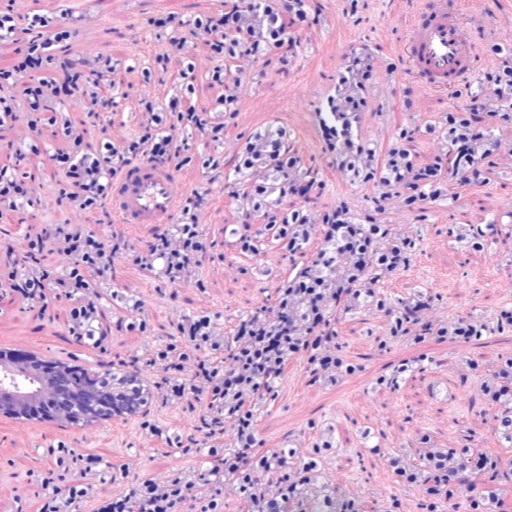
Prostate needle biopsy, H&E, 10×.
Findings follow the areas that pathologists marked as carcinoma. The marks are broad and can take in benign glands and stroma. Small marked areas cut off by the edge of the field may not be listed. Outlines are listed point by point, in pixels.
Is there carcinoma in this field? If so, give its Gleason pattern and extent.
Yes: adenocarcinoma, Gleason pattern 5.
Pattern 5 in under 5% of the tissue.
Pattern 5:
295,44 295,34 284,32 285,24 279,10 262,2 253,2 246,7 231,4 223,14 210,17 190,13 177,16 168,11 158,16 146,17 144,21 145,27 149,30 175,26 187,29 195,37 207,35 211,40 216,35 227,48 227,55 237,60 246,56 265,59 277,50 284,50